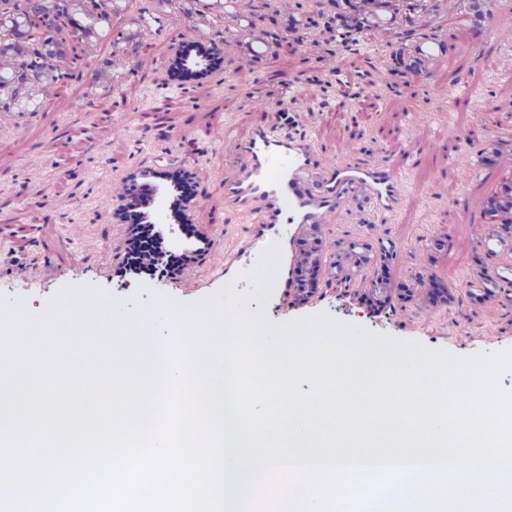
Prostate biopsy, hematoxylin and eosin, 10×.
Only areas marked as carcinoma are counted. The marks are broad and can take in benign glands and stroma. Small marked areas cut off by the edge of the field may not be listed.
Adenocarcinoma, Gleason pattern 4 in about 40% of the tissue.